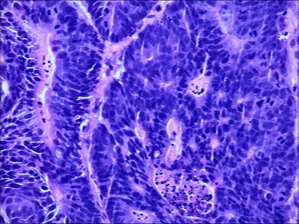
H&E section of a colorectal biopsy at high power.
Impression: adenocarcinoma.